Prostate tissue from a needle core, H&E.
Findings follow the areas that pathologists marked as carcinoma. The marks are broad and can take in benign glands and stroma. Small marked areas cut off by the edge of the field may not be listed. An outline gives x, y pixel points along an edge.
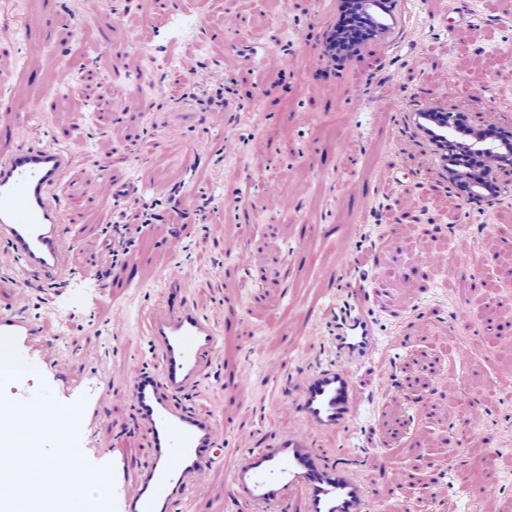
Benign prostatic tissue; no carcinoma.